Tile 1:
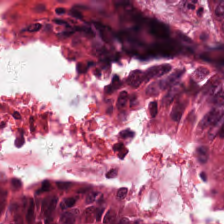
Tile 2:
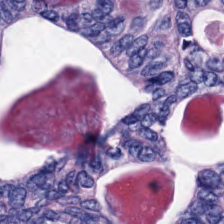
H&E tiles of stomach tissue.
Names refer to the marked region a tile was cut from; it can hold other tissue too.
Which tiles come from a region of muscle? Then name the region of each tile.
None of them.
Tile 1: tumor epithelium.
Tile 2: tumor epithelium.